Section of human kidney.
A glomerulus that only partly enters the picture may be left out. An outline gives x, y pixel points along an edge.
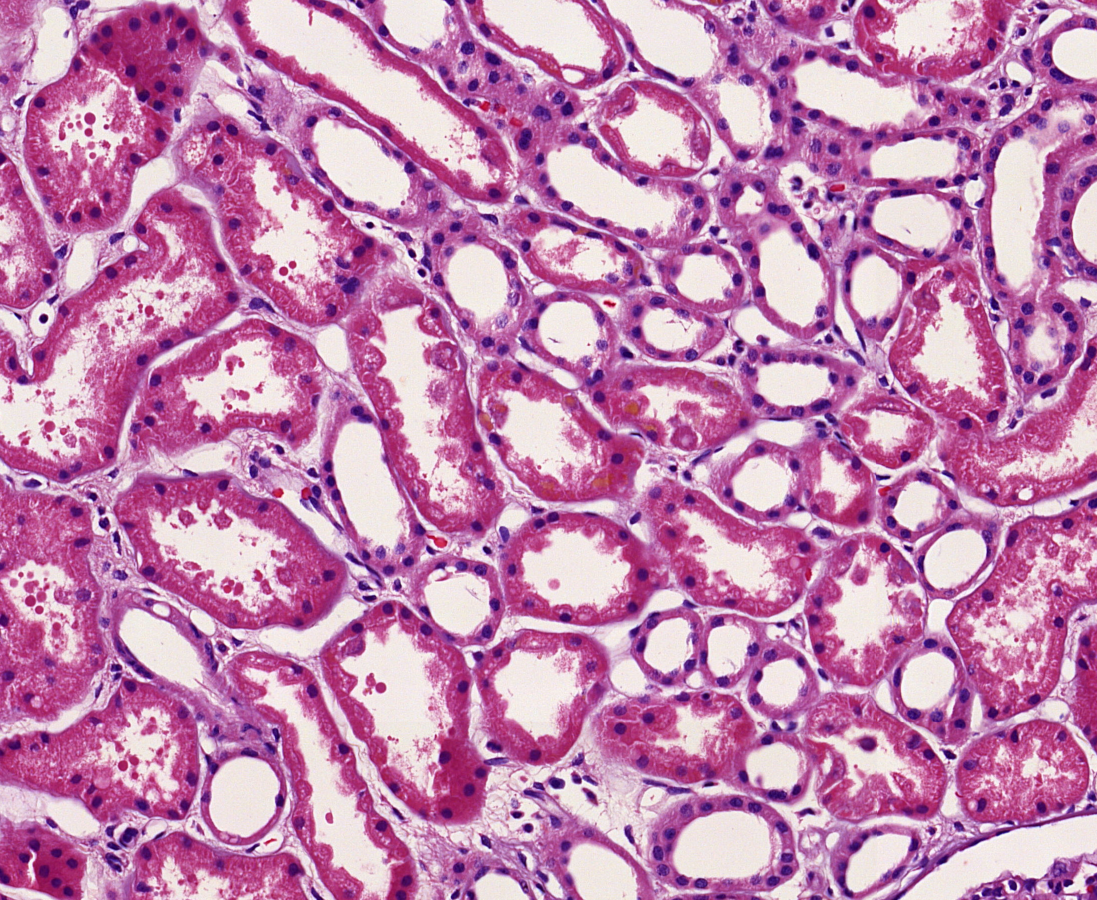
No whole glomerulus in this field.